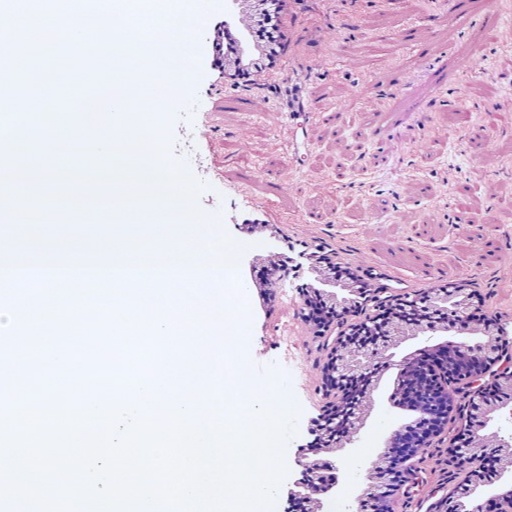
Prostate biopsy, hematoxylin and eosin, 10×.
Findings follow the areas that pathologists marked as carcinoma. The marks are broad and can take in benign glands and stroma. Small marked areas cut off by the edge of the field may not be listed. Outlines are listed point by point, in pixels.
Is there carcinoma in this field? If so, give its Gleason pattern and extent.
No carcinoma. Benign prostate.